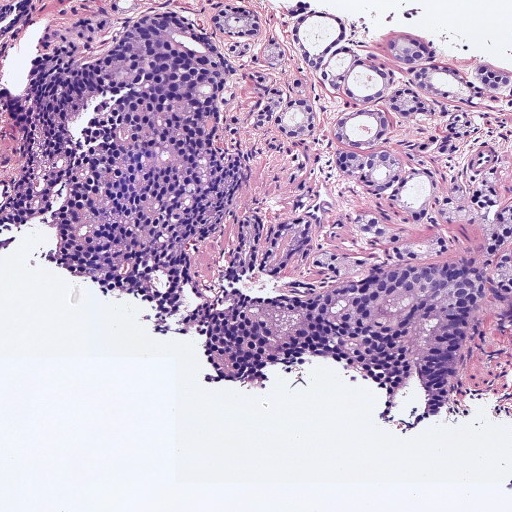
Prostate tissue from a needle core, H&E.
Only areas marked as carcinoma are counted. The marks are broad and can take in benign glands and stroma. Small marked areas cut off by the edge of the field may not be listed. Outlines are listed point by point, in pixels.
Adenocarcinoma of the prostate, Gleason pattern 4 in about 30% and pattern 3 in about 15% of the tissue.
Cribriform glands are present.
Pattern 4:
158,8 47,86 13,210 20,232 53,232 40,252 61,271 173,316 193,298 188,254 231,212 247,160 216,147 230,71 212,29
Pattern 3:
212,8 207,24 215,36 247,46 289,37 306,57 312,83 298,101 280,110 276,128 282,139 296,148 330,139 347,192 385,204 408,230 437,217 441,181 404,158 385,137 386,129 402,119 427,116 432,101 487,104 462,65 408,34 372,31 311,7 287,17 243,0